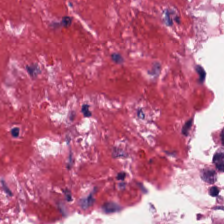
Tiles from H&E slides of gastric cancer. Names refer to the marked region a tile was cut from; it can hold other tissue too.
Tissue class: debris.
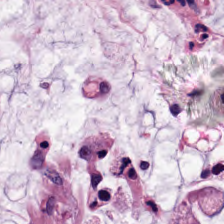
Tissue class: mucus.
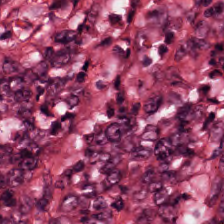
Tissue class: tumor epithelium.
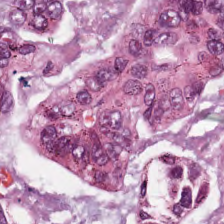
Tissue class: tumor epithelium.